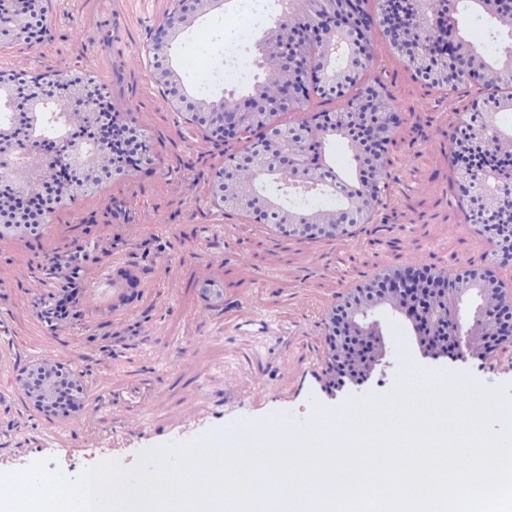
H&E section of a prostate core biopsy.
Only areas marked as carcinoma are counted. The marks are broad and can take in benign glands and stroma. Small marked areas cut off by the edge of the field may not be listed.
Diagnosis: prostatic adenocarcinoma
Gleason pattern 4: about 75% of the tissue
Cribriform glands are present.